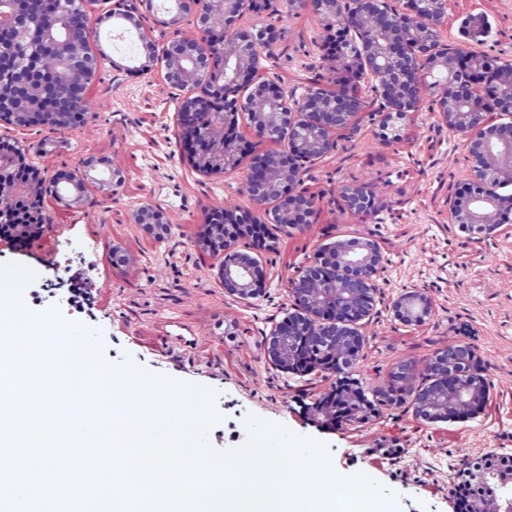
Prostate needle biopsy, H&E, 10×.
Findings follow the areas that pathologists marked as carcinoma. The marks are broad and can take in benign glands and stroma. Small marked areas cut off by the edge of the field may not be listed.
Adenocarcinoma of the prostate, Gleason pattern 3 in about 40% and pattern 4 in about 5% of the tissue.